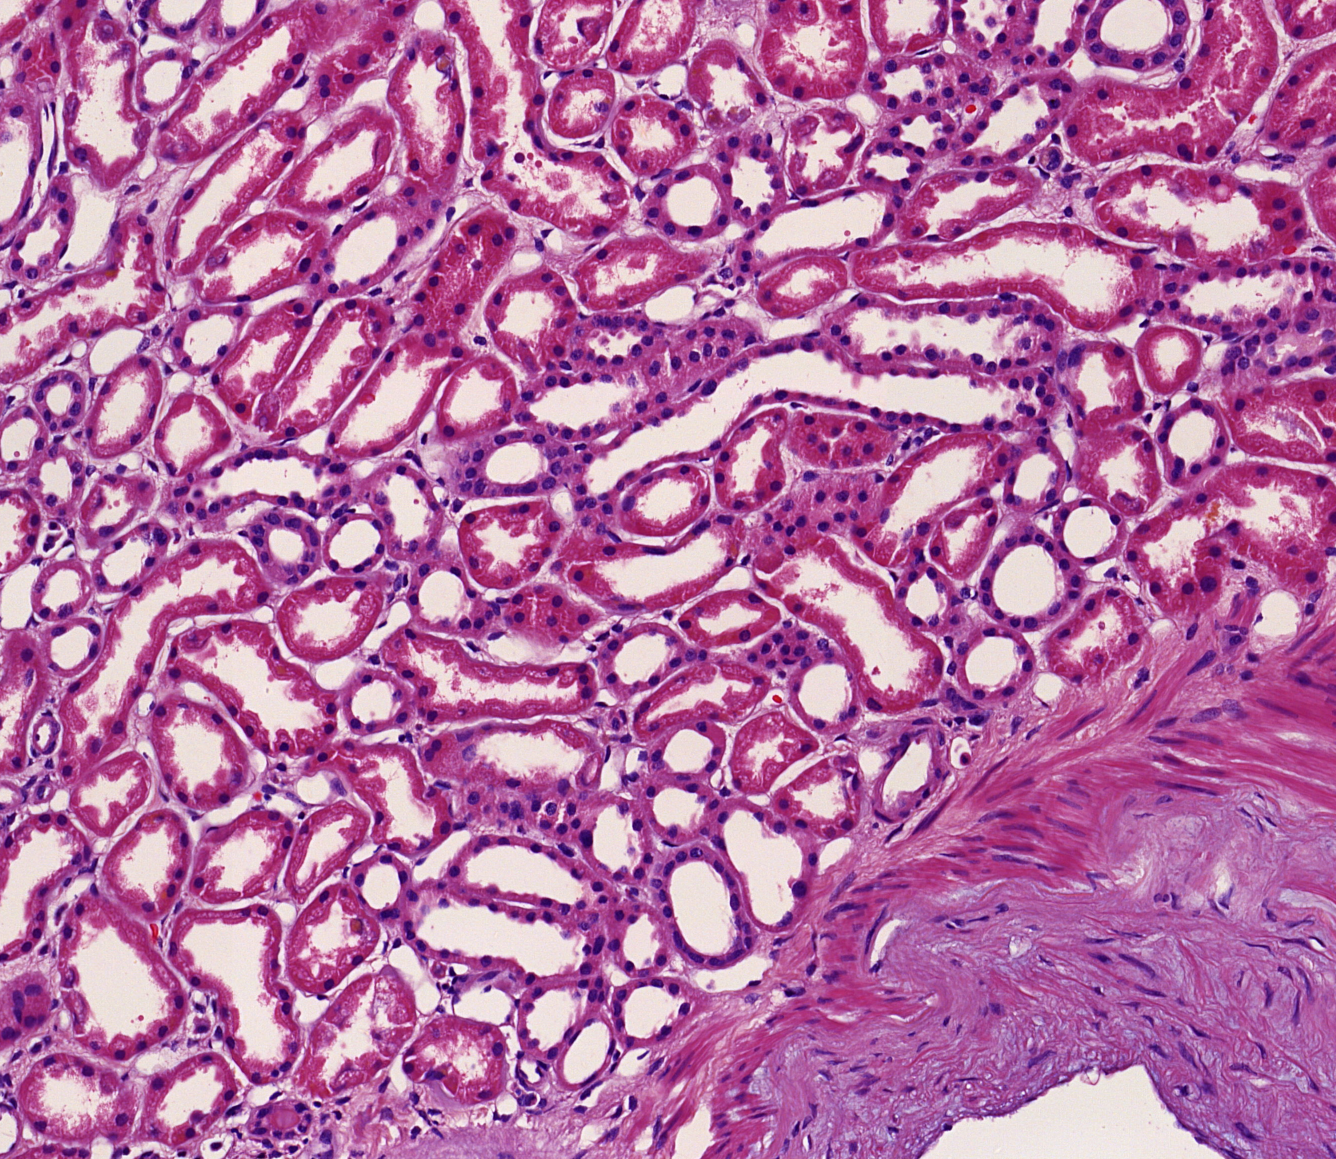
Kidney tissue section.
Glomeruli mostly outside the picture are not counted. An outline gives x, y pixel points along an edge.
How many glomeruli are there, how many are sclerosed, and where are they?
This field holds no glomerulus.